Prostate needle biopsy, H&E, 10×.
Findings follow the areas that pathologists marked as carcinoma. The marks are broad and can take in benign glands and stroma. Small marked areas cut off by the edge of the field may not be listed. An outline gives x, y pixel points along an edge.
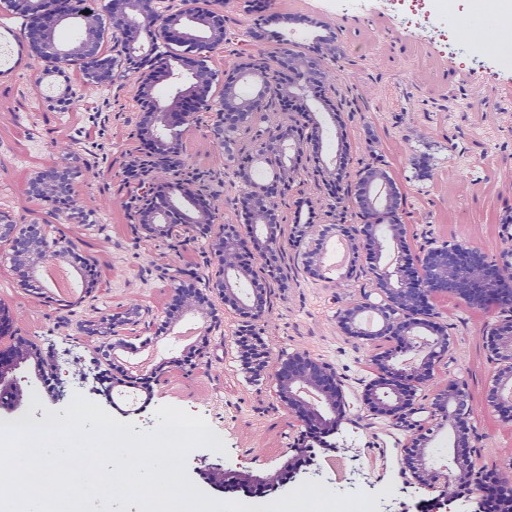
Adenocarcinoma, Gleason pattern 3 in nearly all of the tissue.
Pattern 3:
0,0 0,395 85,390 149,428 175,400 252,467 511,511 511,89 315,0